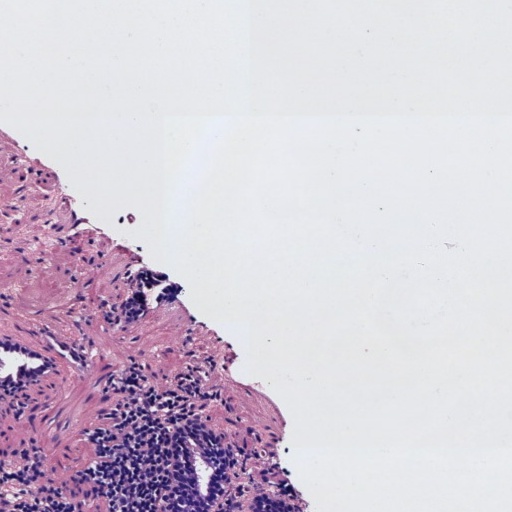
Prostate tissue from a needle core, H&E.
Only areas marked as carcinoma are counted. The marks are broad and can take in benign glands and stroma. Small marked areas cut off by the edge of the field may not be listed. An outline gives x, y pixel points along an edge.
Benign prostatic tissue; no carcinoma.